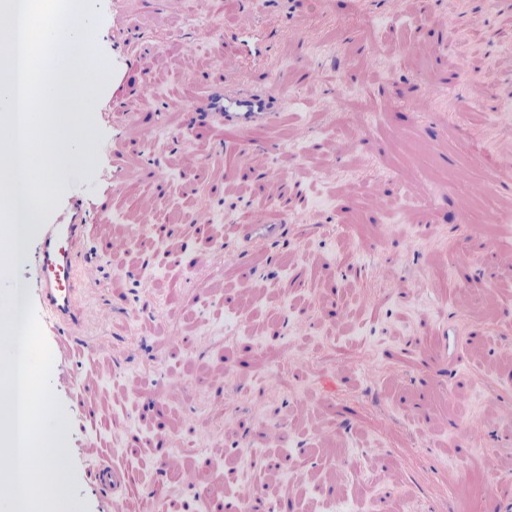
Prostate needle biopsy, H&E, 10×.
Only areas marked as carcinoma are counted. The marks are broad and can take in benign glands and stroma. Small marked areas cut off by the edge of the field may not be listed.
Benign prostatic tissue; no carcinoma.